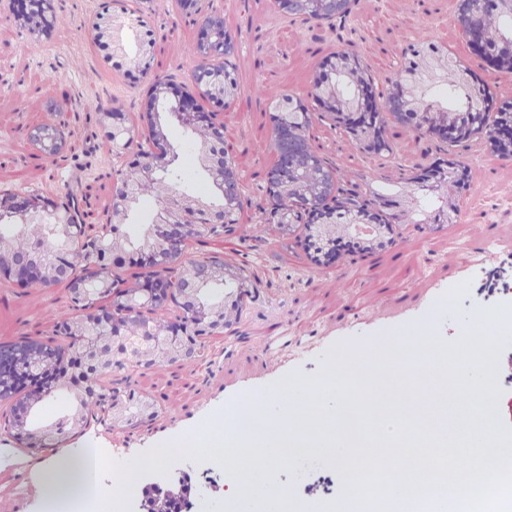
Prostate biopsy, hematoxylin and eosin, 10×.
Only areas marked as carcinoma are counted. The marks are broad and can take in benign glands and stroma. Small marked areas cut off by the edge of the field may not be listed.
Prostatic adenocarcinoma, Gleason pattern 3 in about 80% of the tissue.